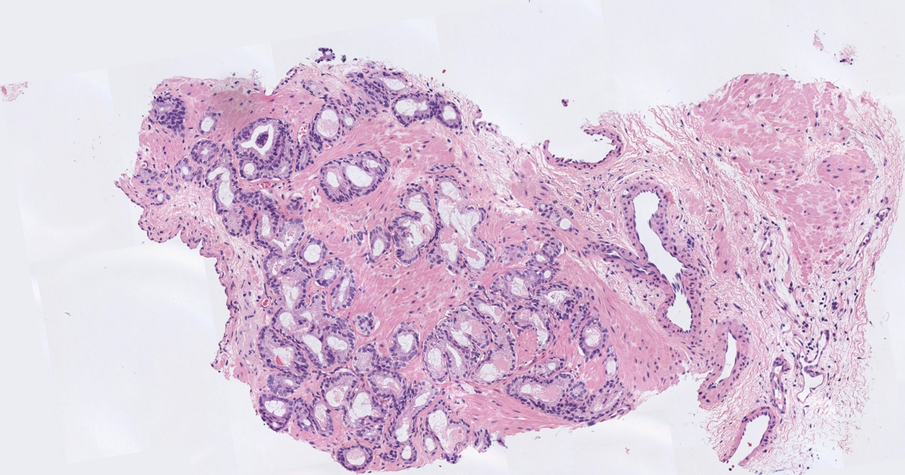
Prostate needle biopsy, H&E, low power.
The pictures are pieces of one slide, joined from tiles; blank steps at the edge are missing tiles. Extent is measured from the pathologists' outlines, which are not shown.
Prostatic adenocarcinoma. The tumor in these pieces is Gleason pattern 4 and involves about 40% of the tissue.
The biopsy was reported as Gleason score 4+3=7, grade group 3.